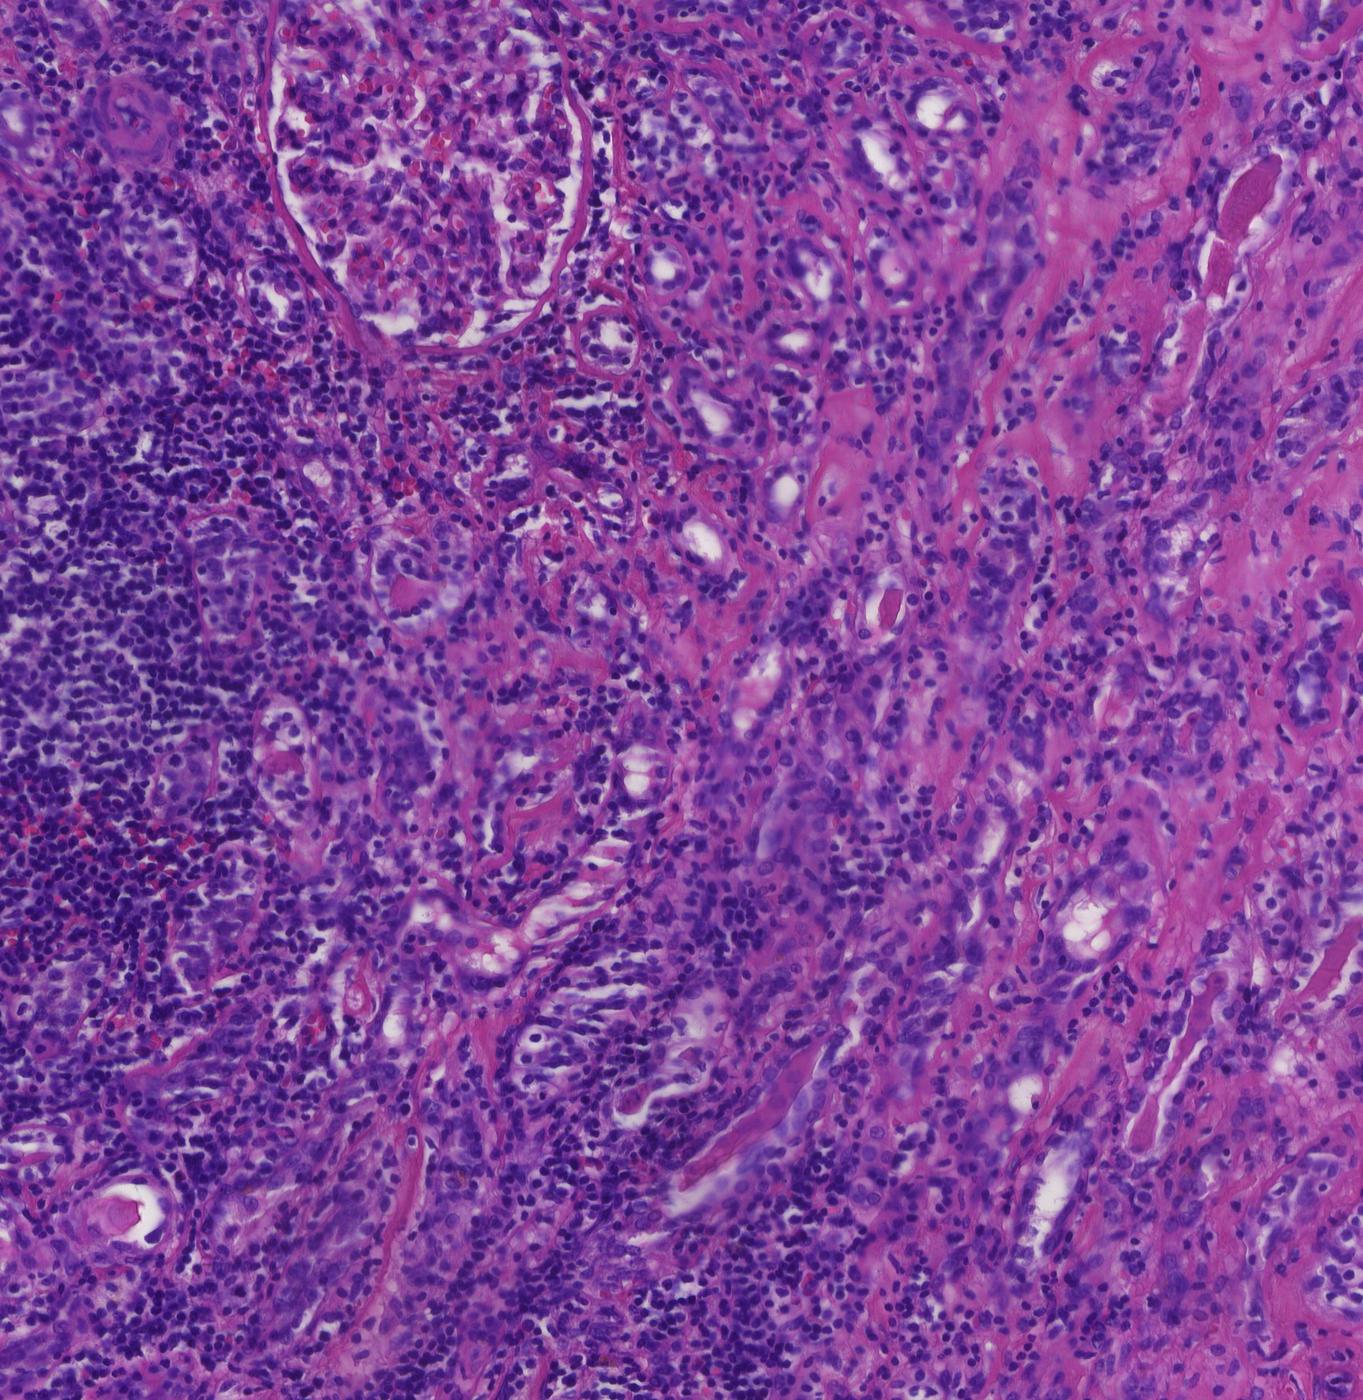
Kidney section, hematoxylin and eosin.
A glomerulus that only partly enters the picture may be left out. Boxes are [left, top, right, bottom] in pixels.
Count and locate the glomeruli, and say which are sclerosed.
One normal glomerulus.
Normal:
- [257, 0, 601, 364] (cut by the edge)